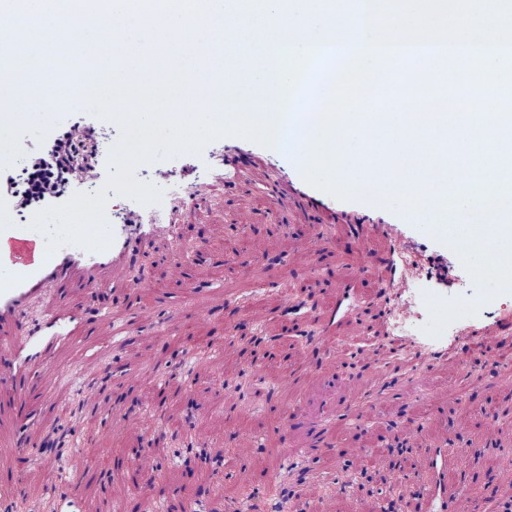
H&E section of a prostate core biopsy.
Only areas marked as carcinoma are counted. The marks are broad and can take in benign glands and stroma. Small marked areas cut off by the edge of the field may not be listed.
Benign prostatic tissue; no carcinoma.